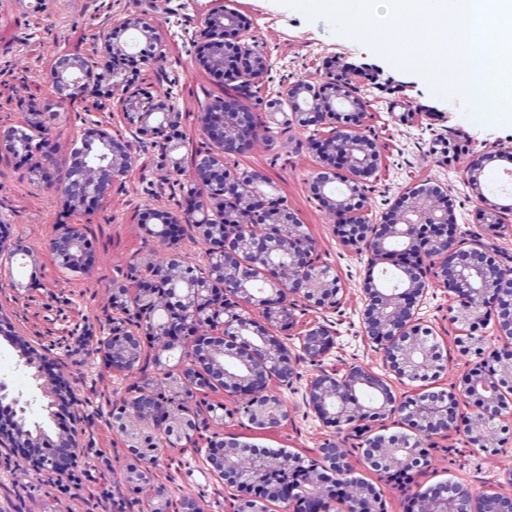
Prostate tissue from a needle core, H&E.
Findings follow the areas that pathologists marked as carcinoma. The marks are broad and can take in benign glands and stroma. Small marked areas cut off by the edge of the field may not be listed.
Adenocarcinoma of the prostate, Gleason pattern 3 in about 40% and pattern 4 in about 25% of the tissue.